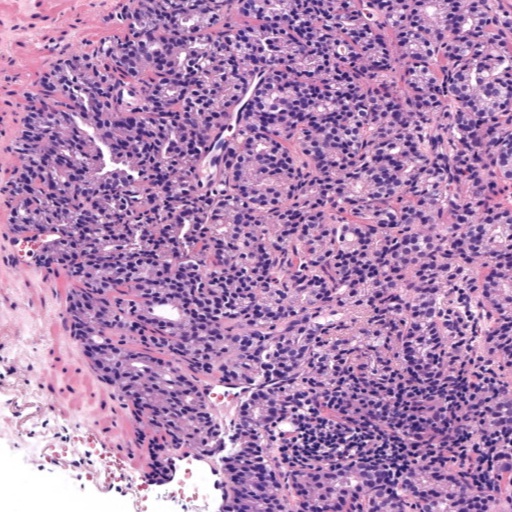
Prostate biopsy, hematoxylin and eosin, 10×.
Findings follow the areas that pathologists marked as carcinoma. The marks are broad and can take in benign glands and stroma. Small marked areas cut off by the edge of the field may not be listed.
Prostatic adenocarcinoma, Gleason pattern 4 in about 90% of the tissue.
Cribriform pattern: absent.